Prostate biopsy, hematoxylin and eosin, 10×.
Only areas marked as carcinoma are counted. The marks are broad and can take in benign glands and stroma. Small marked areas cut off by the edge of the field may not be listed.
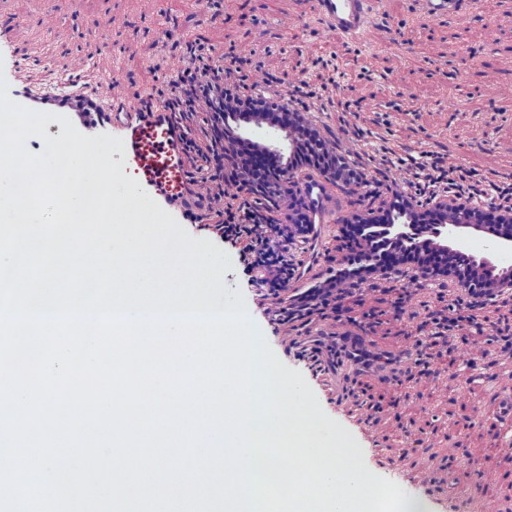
Benign prostatic tissue; no carcinoma.